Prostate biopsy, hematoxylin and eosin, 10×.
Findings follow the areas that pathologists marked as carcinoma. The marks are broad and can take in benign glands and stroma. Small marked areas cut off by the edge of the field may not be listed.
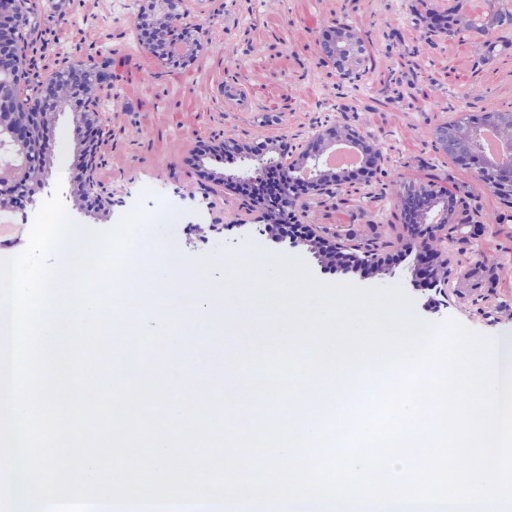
Diagnosis: adenocarcinoma of the prostate
Gleason pattern 3: about 35% of the tissue